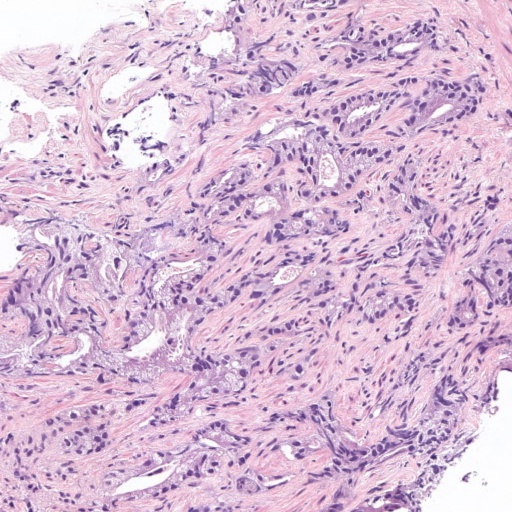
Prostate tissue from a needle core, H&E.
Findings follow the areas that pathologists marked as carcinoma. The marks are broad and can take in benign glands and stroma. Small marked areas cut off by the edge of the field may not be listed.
Prostatic adenocarcinoma, Gleason pattern 4 in nearly all of the tissue.